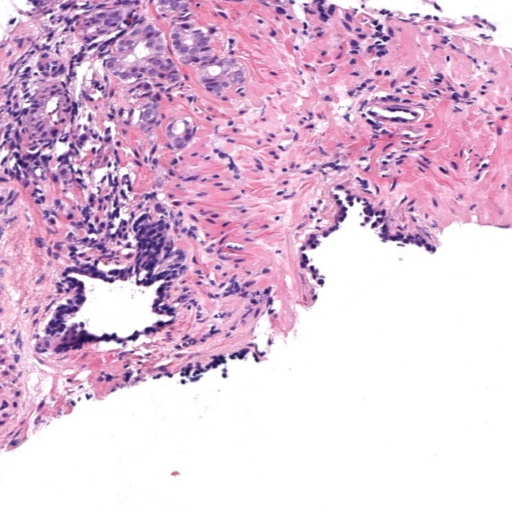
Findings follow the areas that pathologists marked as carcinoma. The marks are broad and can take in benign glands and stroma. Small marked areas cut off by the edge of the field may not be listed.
Prostate tissue from a needle core, H&E.
Diagnosis: prostatic adenocarcinoma
Gleason pattern 4: about 5% of the tissue
Cribriform pattern: absent.